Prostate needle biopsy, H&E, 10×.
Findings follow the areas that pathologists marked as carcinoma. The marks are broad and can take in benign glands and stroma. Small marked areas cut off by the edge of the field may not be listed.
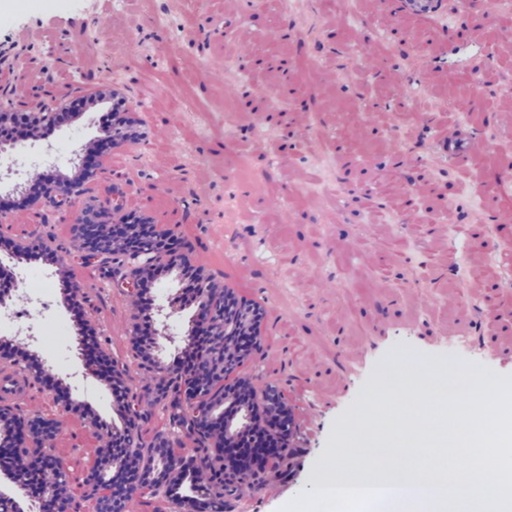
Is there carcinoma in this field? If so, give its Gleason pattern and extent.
No carcinoma. Benign prostate.